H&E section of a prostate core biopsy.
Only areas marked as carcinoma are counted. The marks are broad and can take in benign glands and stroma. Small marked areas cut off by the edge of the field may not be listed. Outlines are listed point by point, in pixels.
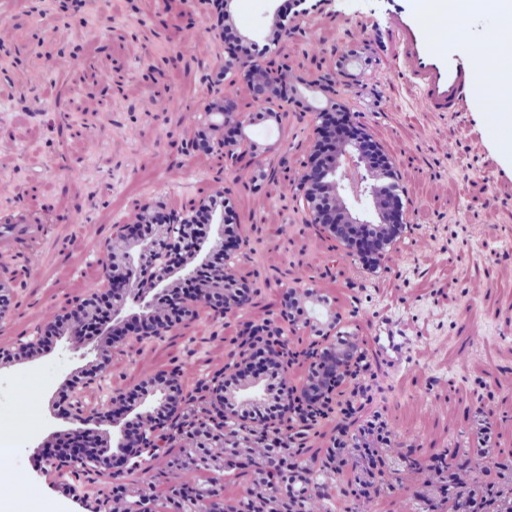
Adenocarcinoma, Gleason pattern 5 in under 5% of the tissue.
Pattern 5:
182,419 179,436 193,468 171,481 170,511 348,511 325,492 283,507 272,503 272,473 283,452 272,427 202,411